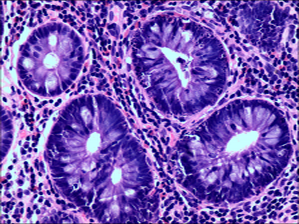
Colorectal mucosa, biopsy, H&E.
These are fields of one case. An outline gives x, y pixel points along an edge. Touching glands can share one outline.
Glands in the picture above:
2,106 0,106 0,161 6,155 12,140 11,121
62,23 47,23 35,29 19,62 24,82 45,96 59,94 66,88 83,61 78,36
74,100 47,144 52,175 63,191 60,198 75,205 117,193 142,198 151,177 121,112 103,95
158,15 135,32 132,63 159,109 188,115 216,100 227,61 208,28 183,23 171,13
280,110 264,100 236,99 214,112 192,137 176,143 184,185 200,199 235,202 273,180 291,154
247,2 238,14 237,20 241,31 247,34 254,44 270,52 280,40 283,29 295,19 295,15 289,14 287,7 281,10 274,3 265,5
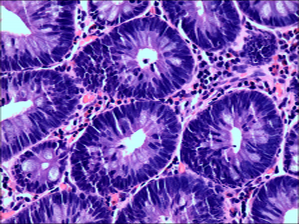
Glands in the picture above:
0,0 0,67 18,70 60,60 73,37 75,0
67,75 41,69 0,78 0,162 18,151 24,138 35,142 67,116 78,91
110,216 96,197 85,198 82,194 63,191 35,202 28,210 0,223 109,223
64,142 46,141 23,154 20,163 15,166 18,182 29,191 37,193 53,185 66,163 67,151
173,111 148,101 95,116 71,156 71,176 80,189 97,187 103,195 153,175 174,148
192,58 165,22 148,16 113,29 73,57 76,74 87,89 95,90 104,79 109,95 117,91 121,98 165,96 183,84
88,12 92,12 101,23 111,24 138,14 147,5 147,0 88,0
222,199 199,179 157,179 138,192 116,223 218,223
163,0 172,22 181,20 189,38 202,48 216,50 238,33 238,14 232,0
256,91 227,96 191,120 190,130 183,132 181,159 231,187 261,174 281,141 281,123 271,99
238,0 242,10 259,23 287,25 298,20 298,0
271,33 265,31 254,35 244,45 245,55 249,58 251,64 263,64 267,62 274,53 276,41
298,179 280,176 266,183 253,203 254,222 298,223
298,123 292,128 287,138 284,162 287,170 295,175 298,175
Impression: low-grade intraepithelial neoplasia.